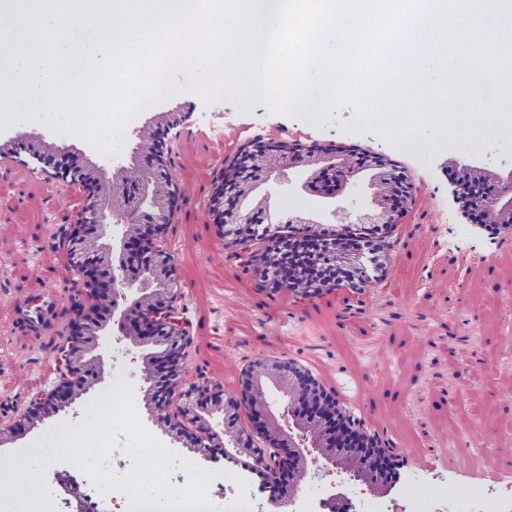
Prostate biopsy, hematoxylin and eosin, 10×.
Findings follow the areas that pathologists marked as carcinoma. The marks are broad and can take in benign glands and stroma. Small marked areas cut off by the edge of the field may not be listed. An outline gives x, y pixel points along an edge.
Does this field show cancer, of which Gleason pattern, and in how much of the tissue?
No carcinoma. Benign prostate.